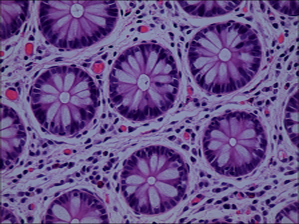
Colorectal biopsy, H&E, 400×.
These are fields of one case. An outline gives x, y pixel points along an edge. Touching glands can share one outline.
Crypts in the picture above:
(27, 0) (0, 0) (0, 40) (16, 34) (25, 22)
(0, 103) (1, 170) (17, 162) (20, 148) (25, 141) (25, 130) (14, 110)
(75, 65) (52, 66) (34, 80) (30, 89) (35, 116) (47, 130) (59, 135) (71, 134) (85, 126) (99, 105) (98, 89) (90, 76)
(40, 0) (39, 28) (47, 43) (60, 48) (85, 47) (100, 35) (110, 33) (114, 26) (114, 0)
(44, 223) (108, 223) (105, 205) (96, 196) (77, 189) (54, 199)
(154, 43) (127, 48) (110, 74) (111, 106) (128, 119) (156, 117) (174, 100) (180, 73) (170, 52)
(178, 153) (162, 145) (148, 146) (123, 162) (121, 188) (136, 214) (171, 208) (183, 196) (188, 165)
(178, 0) (188, 13) (205, 16) (220, 15) (234, 9) (238, 0)
(247, 24) (231, 20) (214, 23) (195, 35) (189, 46) (189, 61) (201, 87) (215, 93) (229, 93) (245, 85) (255, 74) (260, 44)
(248, 112) (231, 112) (212, 118) (203, 138) (203, 152) (216, 171) (239, 176) (259, 165) (264, 158) (266, 140) (263, 129) (255, 116)
(268, 0) (277, 10) (288, 15) (298, 15) (298, 0)
(298, 203) (291, 203) (281, 210) (276, 215) (275, 223) (298, 223)
(297, 90) (288, 101) (285, 109) (285, 127) (291, 141) (295, 145) (298, 146) (298, 90)
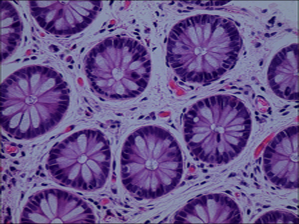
Crypts in the picture above:
(9, 0) (0, 0) (0, 59) (17, 47) (21, 38) (21, 20)
(53, 69) (27, 65) (0, 83) (0, 126) (10, 136) (35, 137) (59, 121) (68, 104) (68, 88)
(21, 214) (21, 223) (93, 223) (91, 210) (83, 199) (58, 189) (43, 189) (30, 196)
(30, 0) (30, 11) (38, 23) (64, 36) (84, 28) (101, 7) (101, 0)
(82, 130) (51, 148) (46, 167) (65, 183) (93, 190) (104, 183) (108, 172) (108, 141) (99, 130)
(86, 54) (84, 63) (97, 91) (114, 97) (140, 95) (148, 81) (150, 58) (136, 40) (116, 35) (98, 43)
(161, 126) (139, 128) (129, 136) (122, 149) (122, 181) (137, 199) (157, 197) (168, 192) (178, 182) (182, 172) (182, 159) (175, 138)
(197, 14) (178, 21) (170, 31) (167, 65) (174, 67) (182, 80) (206, 85) (233, 66) (241, 39) (232, 21)
(242, 215) (225, 194) (197, 195) (175, 213) (174, 223) (242, 223)
(232, 95) (203, 99) (184, 115) (184, 134) (190, 154) (211, 166) (237, 155) (250, 131) (247, 110)
(256, 221) (256, 223) (298, 223) (298, 215) (292, 212) (270, 211)
(298, 126) (279, 132) (264, 151) (265, 175) (282, 188) (298, 187)
(296, 43) (277, 52) (268, 69) (271, 88) (278, 96) (287, 99) (298, 99) (298, 44)
Findings: benign colorectal glands without dysplasia.